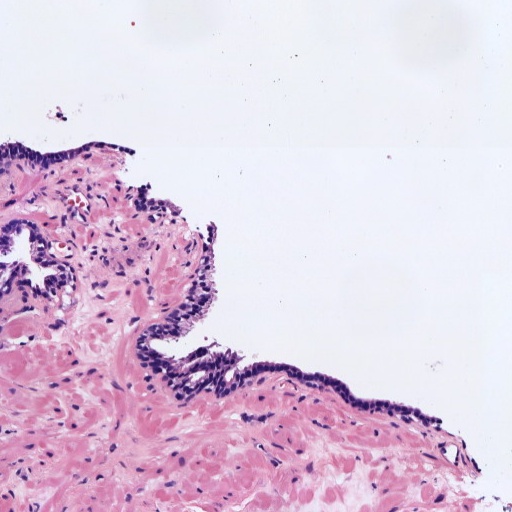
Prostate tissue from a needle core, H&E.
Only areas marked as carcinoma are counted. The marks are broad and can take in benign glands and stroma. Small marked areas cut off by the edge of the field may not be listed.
No carcinoma. Benign prostate.